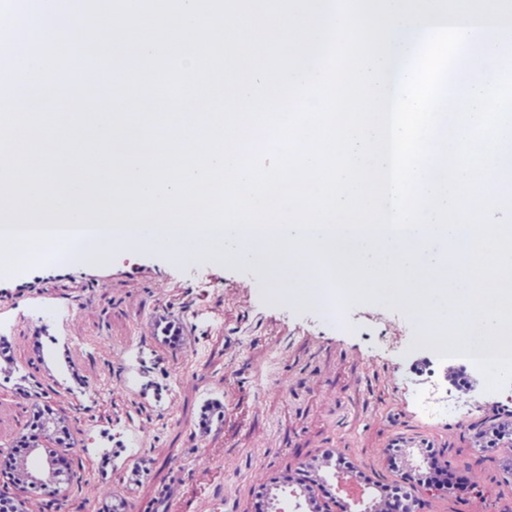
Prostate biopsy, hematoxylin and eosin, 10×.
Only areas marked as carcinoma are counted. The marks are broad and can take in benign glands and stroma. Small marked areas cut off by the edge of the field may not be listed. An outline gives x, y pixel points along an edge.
Diagnosis: prostatic adenocarcinoma
Gleason pattern 4: about 45% of the tissue
Gleason pattern 3: about 15% of the tissue
No cribriform glands.
Pattern 4:
0,316 0,511 198,511 163,500 253,461 246,412 261,438 278,436 266,398 223,359 231,304 172,300 116,346 83,329 75,292 44,283
Pattern 3:
469,479 447,459 433,433 407,431 384,440 397,475 371,465 351,447 326,450 298,471 258,481 251,492 252,511 427,511 432,495 467,488
476,432 469,439 468,445 472,454 482,454 485,452 492,452 493,454 504,455 506,459 504,462 503,461 498,465 498,470 500,473 508,477 511,484 511,415